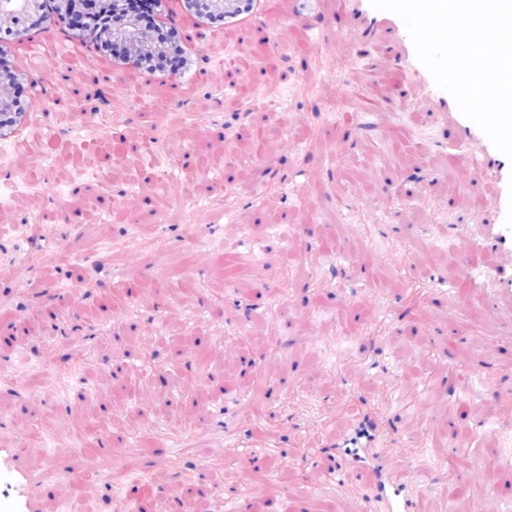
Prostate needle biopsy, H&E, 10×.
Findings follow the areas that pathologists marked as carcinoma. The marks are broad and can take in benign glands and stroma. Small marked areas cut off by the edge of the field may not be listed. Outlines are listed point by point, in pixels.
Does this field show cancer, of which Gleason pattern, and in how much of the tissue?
Yes: prostatic adenocarcinoma, Gleason pattern 3.
Pattern 3 in about 10% of the tissue.
Pattern 3:
0,144 12,141 27,117 30,83 15,74 13,60 31,44 73,42 126,91 181,88 196,63 196,50 188,42 232,21 273,12 312,37 320,31 327,5 324,0 0,0